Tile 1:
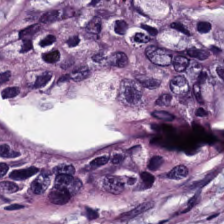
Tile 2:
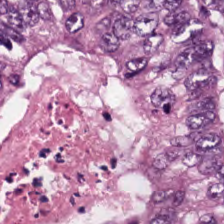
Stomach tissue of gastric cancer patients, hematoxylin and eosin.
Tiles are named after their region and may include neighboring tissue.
Tile 1: tumor epithelium.
Tile 2: tumor epithelium.